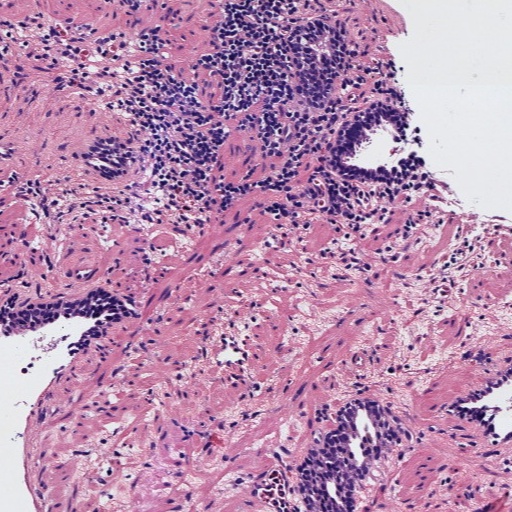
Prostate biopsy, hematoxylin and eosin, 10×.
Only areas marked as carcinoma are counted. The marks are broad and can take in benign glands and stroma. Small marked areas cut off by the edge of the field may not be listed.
No carcinoma. Benign prostate.